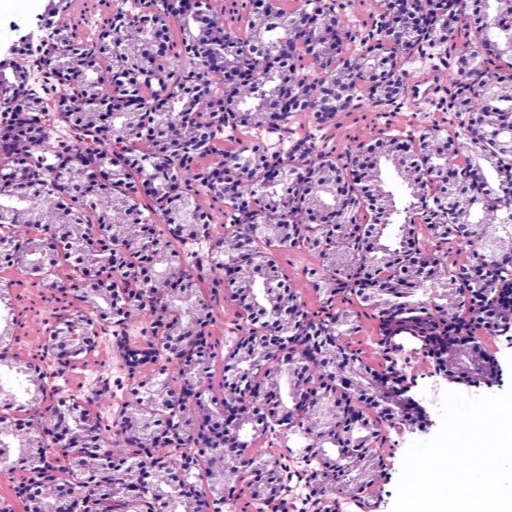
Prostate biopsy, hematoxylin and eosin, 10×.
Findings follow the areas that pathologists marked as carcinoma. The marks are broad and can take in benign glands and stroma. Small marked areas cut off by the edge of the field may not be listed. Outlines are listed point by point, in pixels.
Diagnosis: adenocarcinoma
Gleason pattern 4: nearly all of the tissue
Pattern 4:
50,2 0,62 0,369 23,377 0,381 0,511 313,511 511,317 511,0